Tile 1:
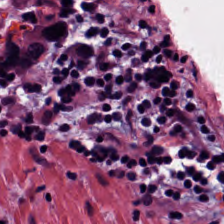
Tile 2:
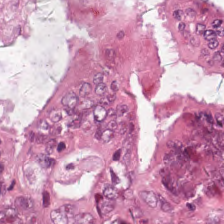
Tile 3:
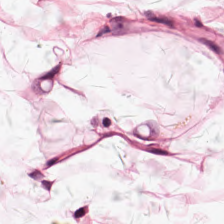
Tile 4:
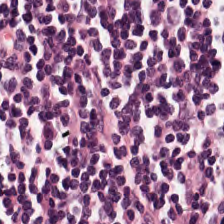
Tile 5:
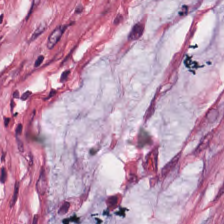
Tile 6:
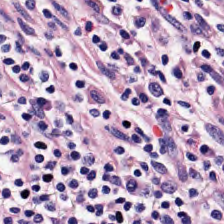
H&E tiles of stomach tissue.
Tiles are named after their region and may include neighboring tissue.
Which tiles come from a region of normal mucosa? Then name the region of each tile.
None of them.
Tile 1: lymphocyte aggregate.
Tile 2: tumor epithelium.
Tile 3: mucus.
Tile 4: lymphocyte aggregate.
Tile 5: mucus.
Tile 6: lymphocyte aggregate.